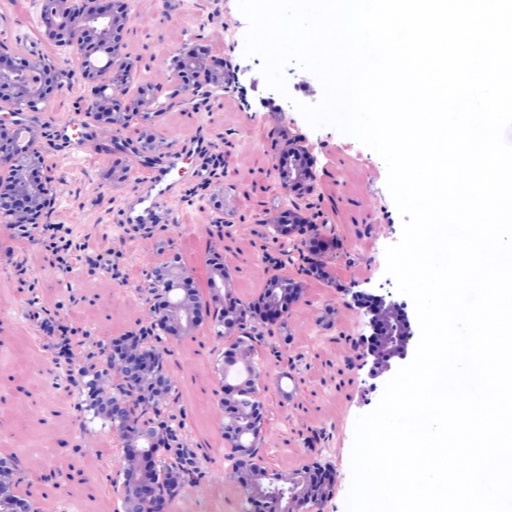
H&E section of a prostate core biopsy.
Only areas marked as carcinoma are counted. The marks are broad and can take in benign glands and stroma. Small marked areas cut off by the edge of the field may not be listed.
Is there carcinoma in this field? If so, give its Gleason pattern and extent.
Yes: adenocarcinoma of the prostate, Gleason pattern 4.
Pattern 4 in about 85% of the tissue.